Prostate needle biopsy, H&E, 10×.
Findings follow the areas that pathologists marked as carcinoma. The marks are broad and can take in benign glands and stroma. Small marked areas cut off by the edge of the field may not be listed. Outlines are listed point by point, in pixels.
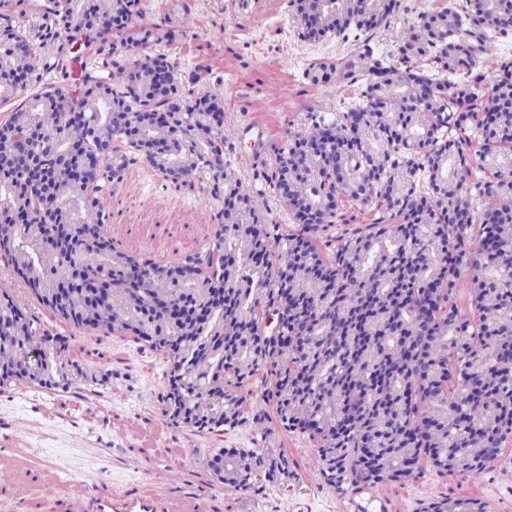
Adenocarcinoma, Gleason pattern 4 in nearly all of the tissue.
Pattern 4:
0,0 0,419 74,423 222,511 511,511 511,0